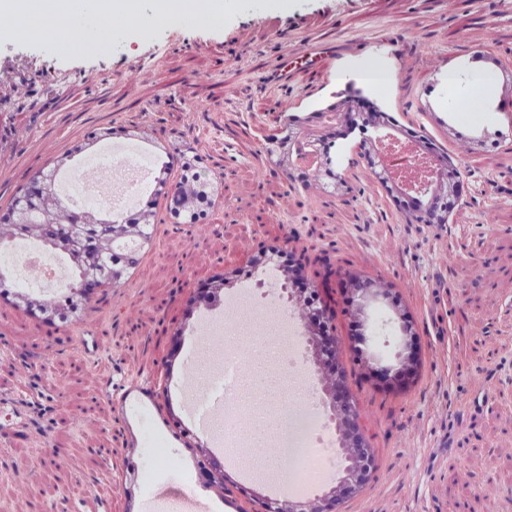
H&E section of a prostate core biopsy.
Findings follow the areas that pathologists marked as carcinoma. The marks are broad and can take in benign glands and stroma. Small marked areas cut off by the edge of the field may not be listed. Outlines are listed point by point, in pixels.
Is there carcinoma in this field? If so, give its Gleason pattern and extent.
Yes: adenocarcinoma of the prostate, Gleason patterns 3 and 4.
Pattern 3 in about 30% and pattern 4 in about 10% of the tissue.
Pattern 3:
407,273 391,284 376,277 360,280 341,327 303,264 283,246 247,252 209,277 173,335 159,388 123,387 131,440 122,511 137,511 142,488 131,399 147,402 169,436 169,452 186,457 192,470 191,485 169,477 146,497 150,505 167,511 339,511 355,503 376,472 358,395 374,389 392,398 414,396 423,380 423,334 403,303
509,69 483,47 461,49 434,61 415,88 415,103 428,134 392,125 359,100 346,103 339,127 316,148 313,191 347,201 353,195 352,176 363,159 389,205 423,228 428,242 447,228 463,205 462,160 493,159 511,141
Pattern 4:
161,135 99,127 15,187 0,212 0,251 8,251 9,262 23,273 23,286 12,287 9,268 0,264 2,302 33,324 60,331 86,314 99,287 129,287 150,252 167,182 176,172 172,147
173,132 173,144 181,162 176,178 173,220 184,227 197,227 212,221 213,212 223,193 224,183 217,167 208,156 189,139